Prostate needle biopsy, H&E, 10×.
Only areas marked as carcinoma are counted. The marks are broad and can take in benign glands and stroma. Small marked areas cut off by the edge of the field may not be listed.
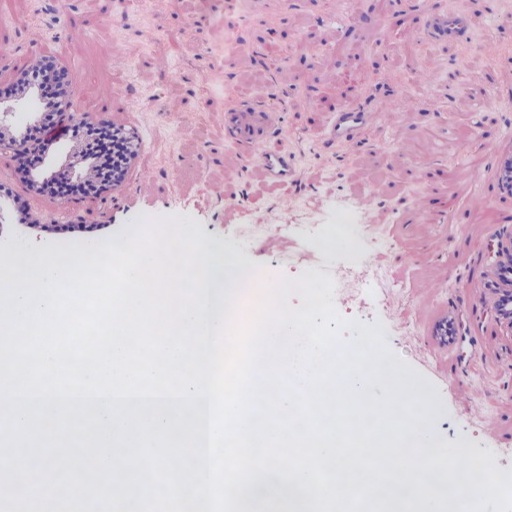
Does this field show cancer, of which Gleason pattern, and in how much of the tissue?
No carcinoma. Benign prostate.